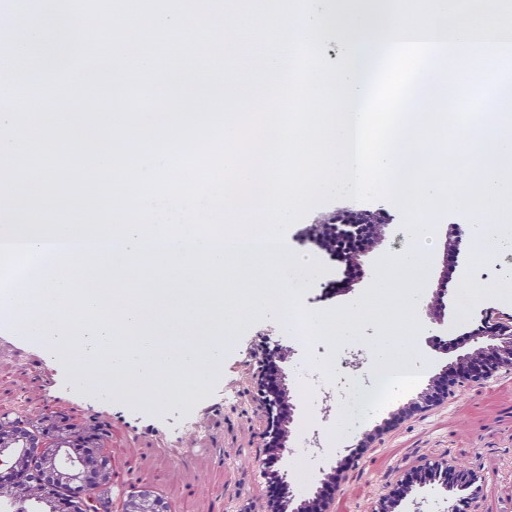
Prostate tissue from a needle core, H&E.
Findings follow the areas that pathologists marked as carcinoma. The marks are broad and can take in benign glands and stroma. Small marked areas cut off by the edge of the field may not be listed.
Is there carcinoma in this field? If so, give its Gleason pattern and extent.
Yes: adenocarcinoma of the prostate, Gleason pattern 3.
Pattern 3 in about 15% of the tissue.